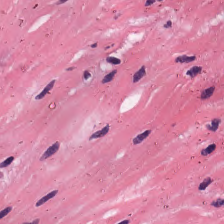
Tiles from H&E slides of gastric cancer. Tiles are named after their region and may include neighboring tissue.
Tissue type: smooth muscle.
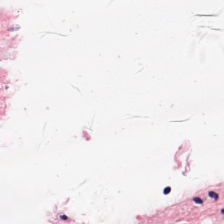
Tissue type: mucin.
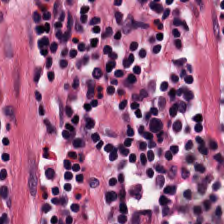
Tissue type: lymphocyte aggregate.
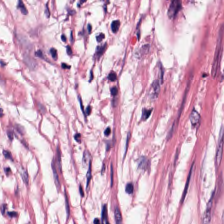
Tissue type: stroma.
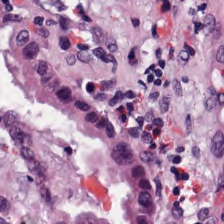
Tissue type: tumor epithelium.
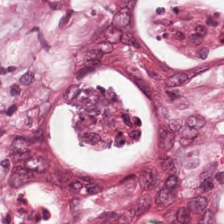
Tissue type: tumor epithelium.